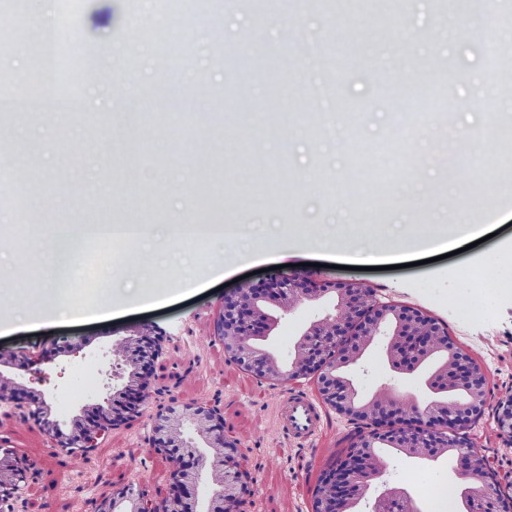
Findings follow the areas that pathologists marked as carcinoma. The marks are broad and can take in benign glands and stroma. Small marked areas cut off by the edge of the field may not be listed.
Prostate biopsy, hematoxylin and eosin, 10×.
No carcinoma. Benign prostate.